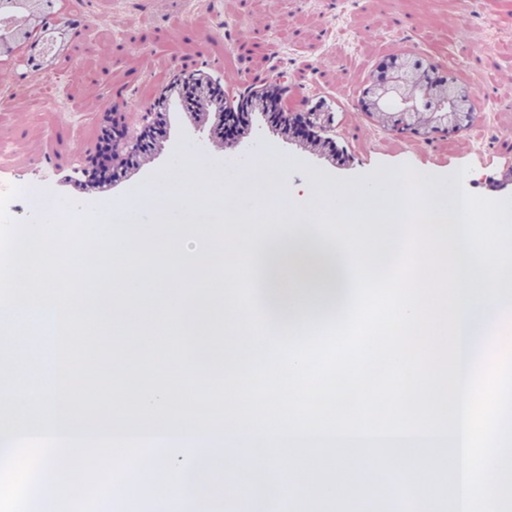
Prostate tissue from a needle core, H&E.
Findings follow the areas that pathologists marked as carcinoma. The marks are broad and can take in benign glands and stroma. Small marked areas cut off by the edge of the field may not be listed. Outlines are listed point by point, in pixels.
Adenocarcinoma of the prostate, Gleason pattern 3 in about 20% of the tissue.
Pattern 3:
70,0 0,0 0,117 15,102 10,72 23,69 29,81 55,76 87,44 89,30 71,18
364,91 371,125 395,148 413,155 449,151 479,127 511,121 511,102 472,96 443,63 414,44 387,44